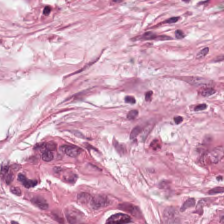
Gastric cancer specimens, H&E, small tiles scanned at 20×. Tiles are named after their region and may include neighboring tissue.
Tissue class: stroma.
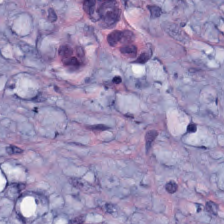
Tissue class: mucin.
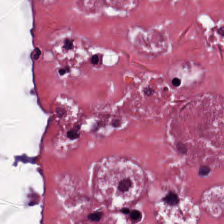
Tissue class: debris.
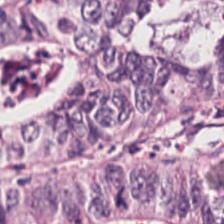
Tissue class: tumor epithelium.